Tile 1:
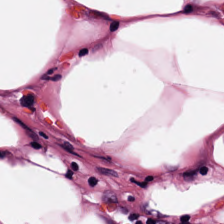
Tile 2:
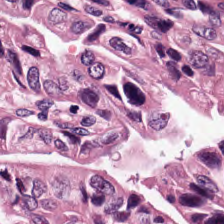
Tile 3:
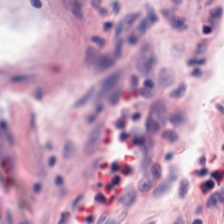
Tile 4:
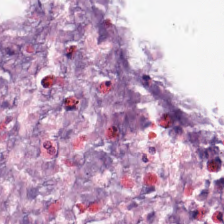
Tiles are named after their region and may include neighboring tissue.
Tiles from H&E slides of gastric cancer.
Tile 1: adipose tissue.
Tile 2: tumor epithelium.
Tile 3: stroma.
Tile 4: debris.